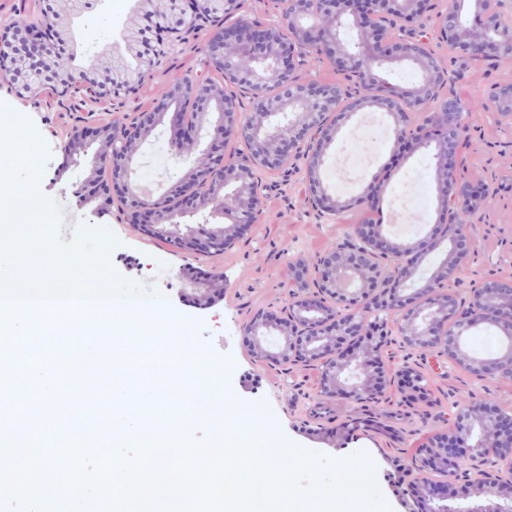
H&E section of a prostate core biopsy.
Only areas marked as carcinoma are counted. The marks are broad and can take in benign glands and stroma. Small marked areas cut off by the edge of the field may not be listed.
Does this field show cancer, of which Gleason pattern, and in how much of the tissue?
Yes: adenocarcinoma of the prostate, Gleason pattern 3.
Pattern 3 in about 75% of the tissue.